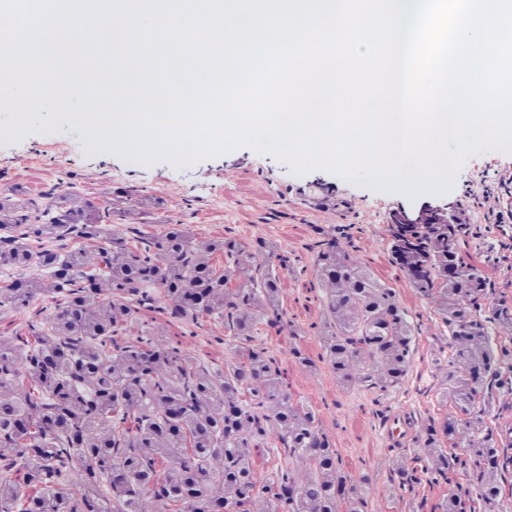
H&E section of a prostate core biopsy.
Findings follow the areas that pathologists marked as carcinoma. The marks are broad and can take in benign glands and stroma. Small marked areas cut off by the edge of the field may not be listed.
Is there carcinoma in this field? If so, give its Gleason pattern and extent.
Yes: adenocarcinoma, Gleason pattern 5.
Pattern 5 in about 80% of the tissue.